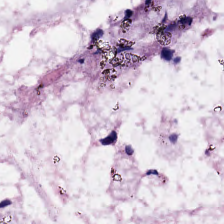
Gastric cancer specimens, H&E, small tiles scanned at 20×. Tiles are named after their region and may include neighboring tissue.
Mucin.